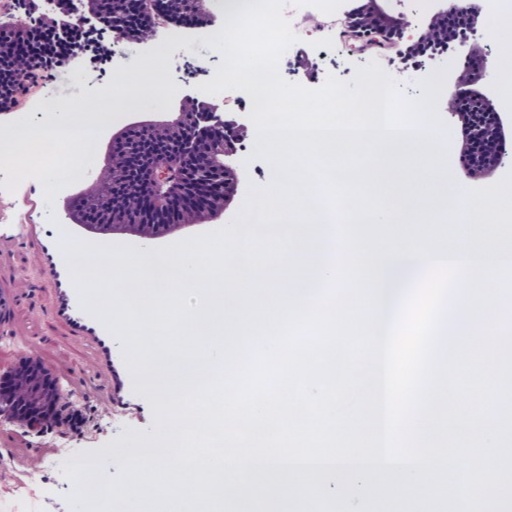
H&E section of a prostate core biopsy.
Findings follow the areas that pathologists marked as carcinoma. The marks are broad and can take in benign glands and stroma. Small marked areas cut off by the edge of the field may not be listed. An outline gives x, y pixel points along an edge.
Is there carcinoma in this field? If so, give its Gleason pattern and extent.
Yes: prostatic adenocarcinoma, Gleason pattern 4.
Pattern 4 in about 30% of the tissue.
Pattern 4:
0,288 0,393 21,435 55,444 82,444 95,439 100,427 52,377 30,341 28,318
0,109 22,111 101,47 149,39 199,16 197,0 0,0